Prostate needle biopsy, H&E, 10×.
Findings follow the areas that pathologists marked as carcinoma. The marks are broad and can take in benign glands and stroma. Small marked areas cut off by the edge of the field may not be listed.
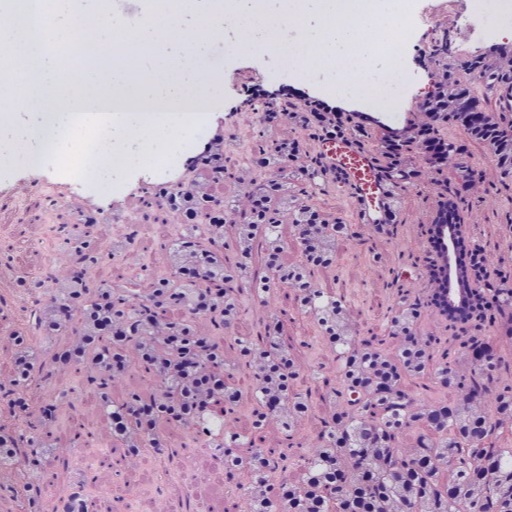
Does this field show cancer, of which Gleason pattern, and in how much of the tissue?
Yes: adenocarcinoma of the prostate, Gleason patterns 5 and 4.
Pattern 5 in about 90% and pattern 4 in under 5% of the tissue.